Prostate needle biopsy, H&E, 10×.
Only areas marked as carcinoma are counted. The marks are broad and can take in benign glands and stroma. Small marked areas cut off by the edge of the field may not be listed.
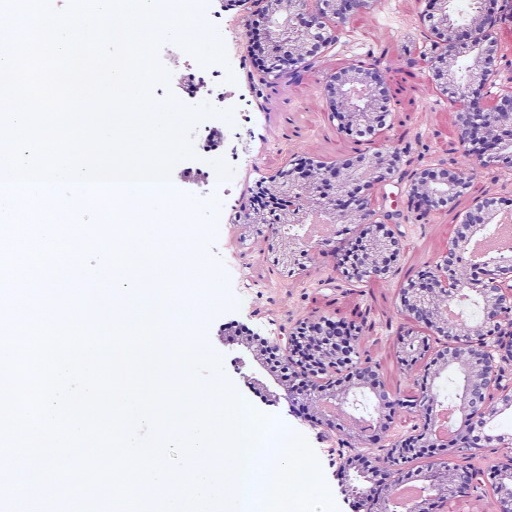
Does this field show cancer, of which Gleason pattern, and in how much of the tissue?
Yes: adenocarcinoma, Gleason pattern 3.
Pattern 3 in nearly all of the tissue.